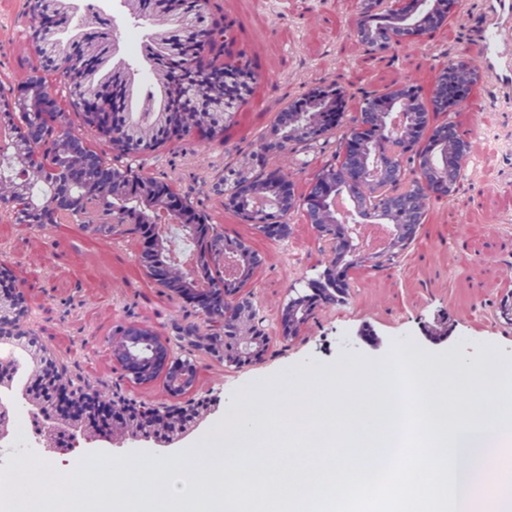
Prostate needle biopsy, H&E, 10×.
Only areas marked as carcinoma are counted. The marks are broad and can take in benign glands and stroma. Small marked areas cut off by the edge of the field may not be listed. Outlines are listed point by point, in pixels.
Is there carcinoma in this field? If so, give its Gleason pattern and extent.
Yes: adenocarcinoma, Gleason patterns 3 and 4.
Pattern 3 in about 25% and pattern 4 in about 10% of the tissue.
Pattern 3:
471,0 399,0 383,11 386,0 362,0 358,48 367,58 386,62 395,83 385,96 368,100 320,172 301,212 316,233 331,235 334,252 295,280 278,323 273,327 266,322 255,287 265,262 294,234 287,214 297,200 285,172 270,174 268,162 271,157 313,144 338,127 350,105 339,86 319,89 287,105 273,120 274,128 266,139 212,184 210,197 232,207 234,227 220,232 215,248 216,269 231,297 229,325 210,332 189,320 170,323 167,333 180,354 176,362 160,331 149,324 122,320 112,330 111,358 135,387 148,387 167,369 170,379 166,393 170,399 179,400 194,391 207,359 232,371 258,367 293,343 321,311 349,310 359,304 350,294 353,271 394,269 421,237 428,216 427,199 432,197 442,204 448,201 463,173 465,142 452,112 476,95 482,67 471,54 455,56 429,103 409,86 393,40 434,31
Pattern 4:
0,78 0,206 14,210 12,225 23,233 40,233 54,225 61,210 82,209 99,200 142,243 146,277 209,323 221,323 227,303 209,261 212,227 208,239 208,222 193,202 163,178 118,172 109,167 107,156 90,156 77,140 72,116 55,132 65,113 37,80 23,76 12,97